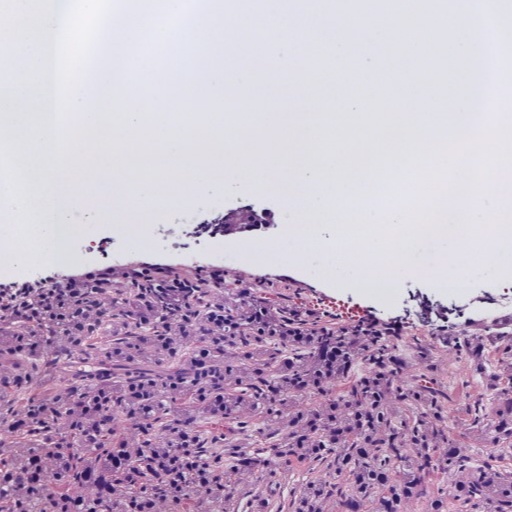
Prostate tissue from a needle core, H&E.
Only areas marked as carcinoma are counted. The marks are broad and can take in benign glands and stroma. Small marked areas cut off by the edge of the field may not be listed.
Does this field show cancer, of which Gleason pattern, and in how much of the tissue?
Yes: adenocarcinoma of the prostate, Gleason pattern 5.
Pattern 5 in about 80% of the tissue.